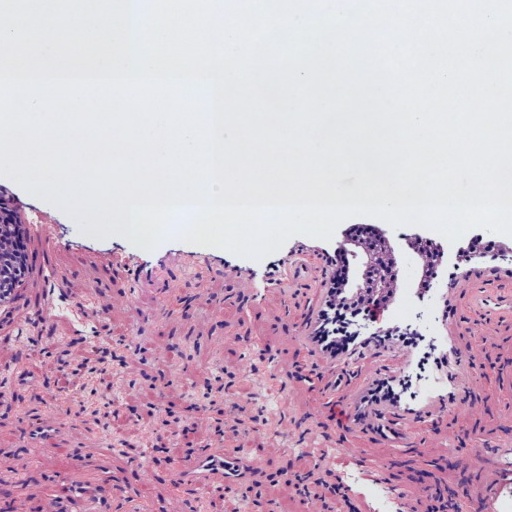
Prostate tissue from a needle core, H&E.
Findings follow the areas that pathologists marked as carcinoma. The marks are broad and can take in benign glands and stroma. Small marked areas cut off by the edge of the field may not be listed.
No carcinoma. Benign prostate.